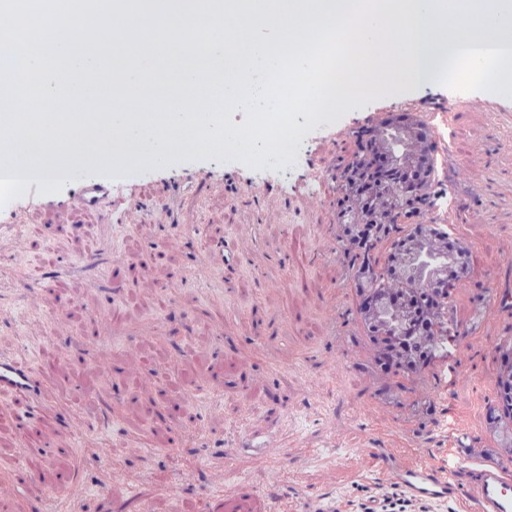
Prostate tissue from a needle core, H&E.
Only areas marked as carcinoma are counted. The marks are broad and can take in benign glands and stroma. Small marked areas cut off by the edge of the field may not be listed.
Diagnosis: prostatic adenocarcinoma
Gleason pattern 4: about 20% of the tissue